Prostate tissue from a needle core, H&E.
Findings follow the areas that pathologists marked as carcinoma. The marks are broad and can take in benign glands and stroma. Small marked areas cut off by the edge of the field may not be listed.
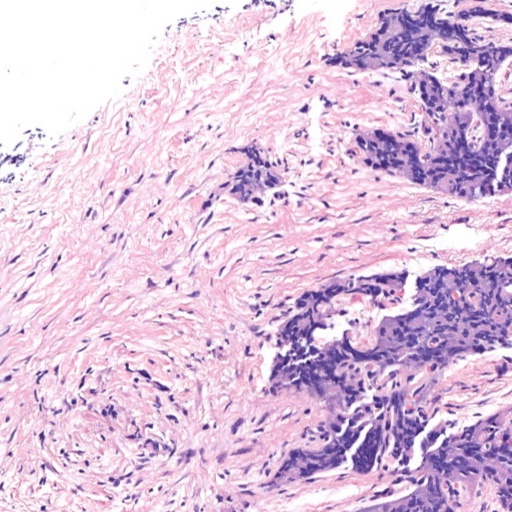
Diagnosis: prostatic adenocarcinoma
Gleason pattern 5: about 20% of the tissue